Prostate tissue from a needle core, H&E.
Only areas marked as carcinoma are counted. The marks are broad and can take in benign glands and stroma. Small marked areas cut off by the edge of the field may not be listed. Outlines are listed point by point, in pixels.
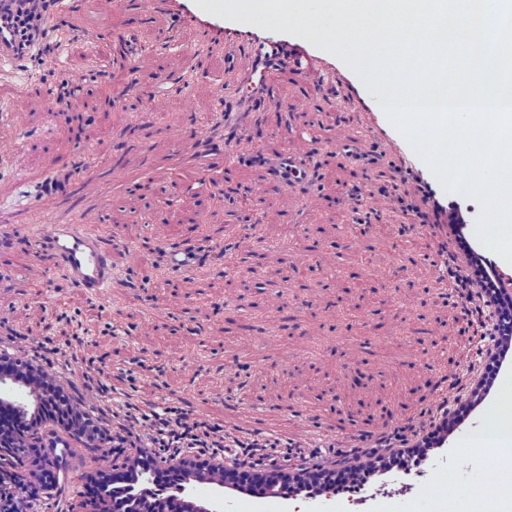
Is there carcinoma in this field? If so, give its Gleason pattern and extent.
Benign prostatic tissue; no carcinoma.